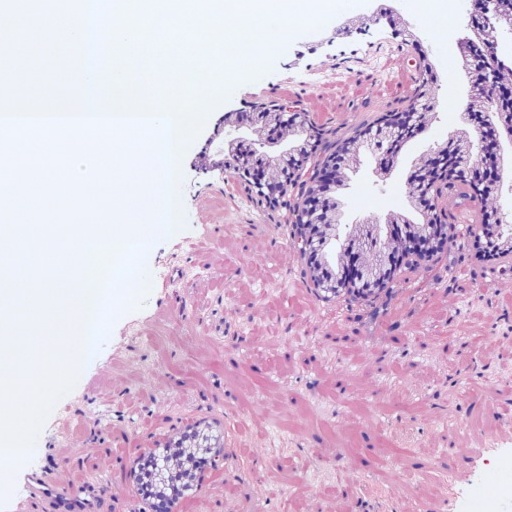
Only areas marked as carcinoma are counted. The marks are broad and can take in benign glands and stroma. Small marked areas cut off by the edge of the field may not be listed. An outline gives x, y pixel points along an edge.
Prostate needle biopsy, H&E, 10×.
Benign prostatic tissue; no carcinoma.